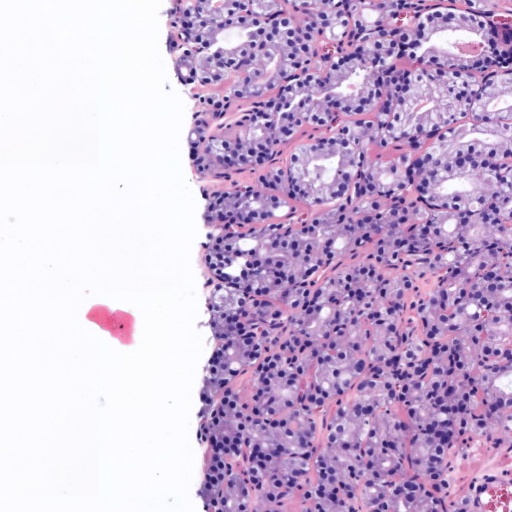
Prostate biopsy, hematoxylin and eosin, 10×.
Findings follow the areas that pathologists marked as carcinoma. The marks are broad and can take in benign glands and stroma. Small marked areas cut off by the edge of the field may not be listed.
Diagnosis: prostatic adenocarcinoma
Gleason pattern 4: nearly all of the tissue